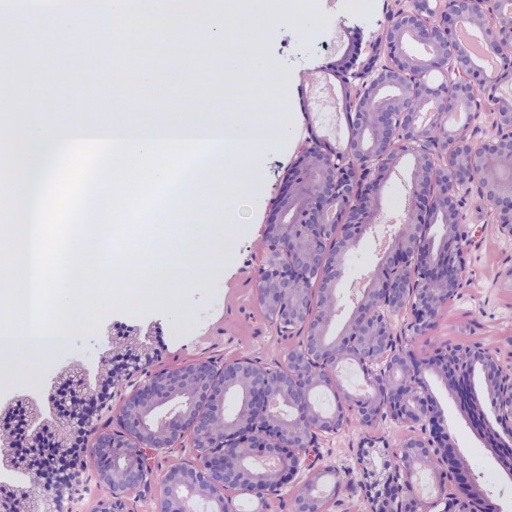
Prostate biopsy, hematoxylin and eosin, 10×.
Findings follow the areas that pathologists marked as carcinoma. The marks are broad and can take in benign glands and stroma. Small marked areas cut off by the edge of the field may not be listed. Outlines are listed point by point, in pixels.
Prostatic adenocarcinoma, Gleason pattern 3 in about 85% of the tissue.
Pattern 3:
(511, 0) (394, 0) (352, 63) (296, 72) (258, 349) (123, 400) (75, 449) (87, 486) (138, 511) (505, 511) (462, 438) (511, 484)